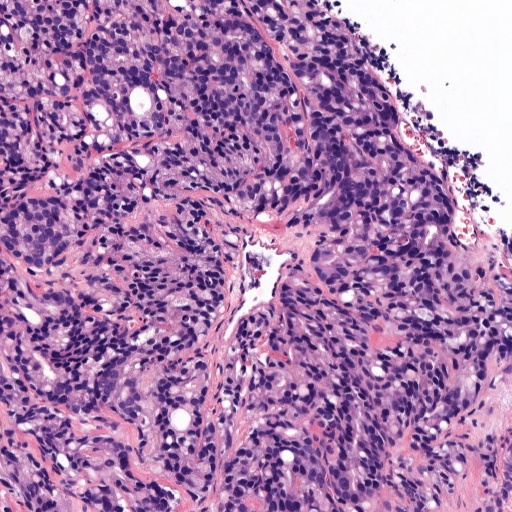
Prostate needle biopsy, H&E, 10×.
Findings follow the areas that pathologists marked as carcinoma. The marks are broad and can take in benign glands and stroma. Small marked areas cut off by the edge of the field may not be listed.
Diagnosis: adenocarcinoma of the prostate
Gleason pattern 4: about 45% of the tissue